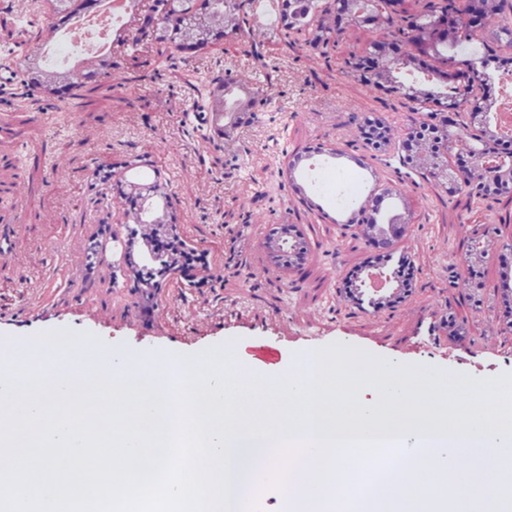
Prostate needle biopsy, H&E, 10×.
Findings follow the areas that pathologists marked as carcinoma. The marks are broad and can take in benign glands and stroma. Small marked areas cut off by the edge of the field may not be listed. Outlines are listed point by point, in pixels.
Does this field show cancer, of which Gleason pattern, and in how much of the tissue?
Yes: adenocarcinoma, Gleason pattern 4.
Pattern 4 in nearly all of the tissue.
No cribriform glands.
Pattern 4:
(0, 0) (0, 317) (511, 348) (511, 0)